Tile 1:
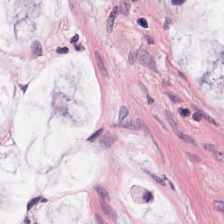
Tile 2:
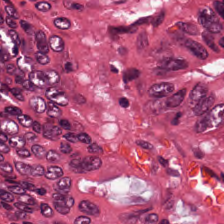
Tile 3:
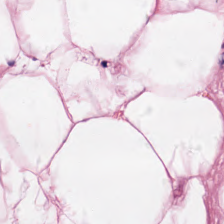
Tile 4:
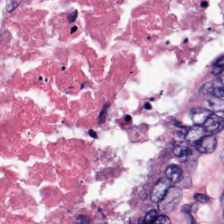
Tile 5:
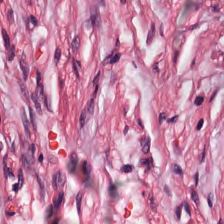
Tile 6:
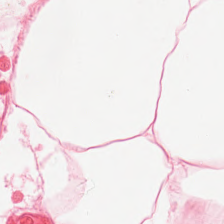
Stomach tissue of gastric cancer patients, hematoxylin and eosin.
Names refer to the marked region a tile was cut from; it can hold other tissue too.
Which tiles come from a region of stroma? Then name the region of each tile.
Tile 5.
Tile 1: mucus.
Tile 2: tumor epithelium.
Tile 3: adipose tissue.
Tile 4: debris.
Tile 5: stroma.
Tile 6: adipose tissue.